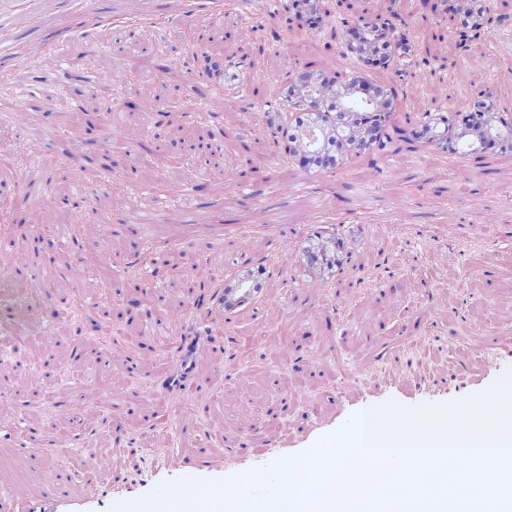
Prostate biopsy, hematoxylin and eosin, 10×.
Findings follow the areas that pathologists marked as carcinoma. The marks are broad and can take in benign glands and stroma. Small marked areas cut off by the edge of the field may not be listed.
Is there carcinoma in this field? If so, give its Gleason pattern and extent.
Yes: adenocarcinoma, Gleason pattern 3.
Pattern 3 in about 20% of the tissue.